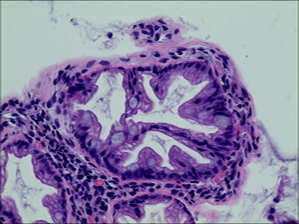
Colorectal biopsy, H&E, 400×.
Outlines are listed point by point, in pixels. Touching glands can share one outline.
This is a serrated adenoma.
Epithelium:
(0, 150) (0, 223) (65, 223) (64, 189) (45, 158) (22, 140)
(239, 146) (222, 89) (201, 61) (98, 70) (71, 86) (63, 104) (79, 144) (123, 179) (212, 177)
(180, 201) (161, 194) (120, 200) (112, 211) (114, 223) (193, 223)